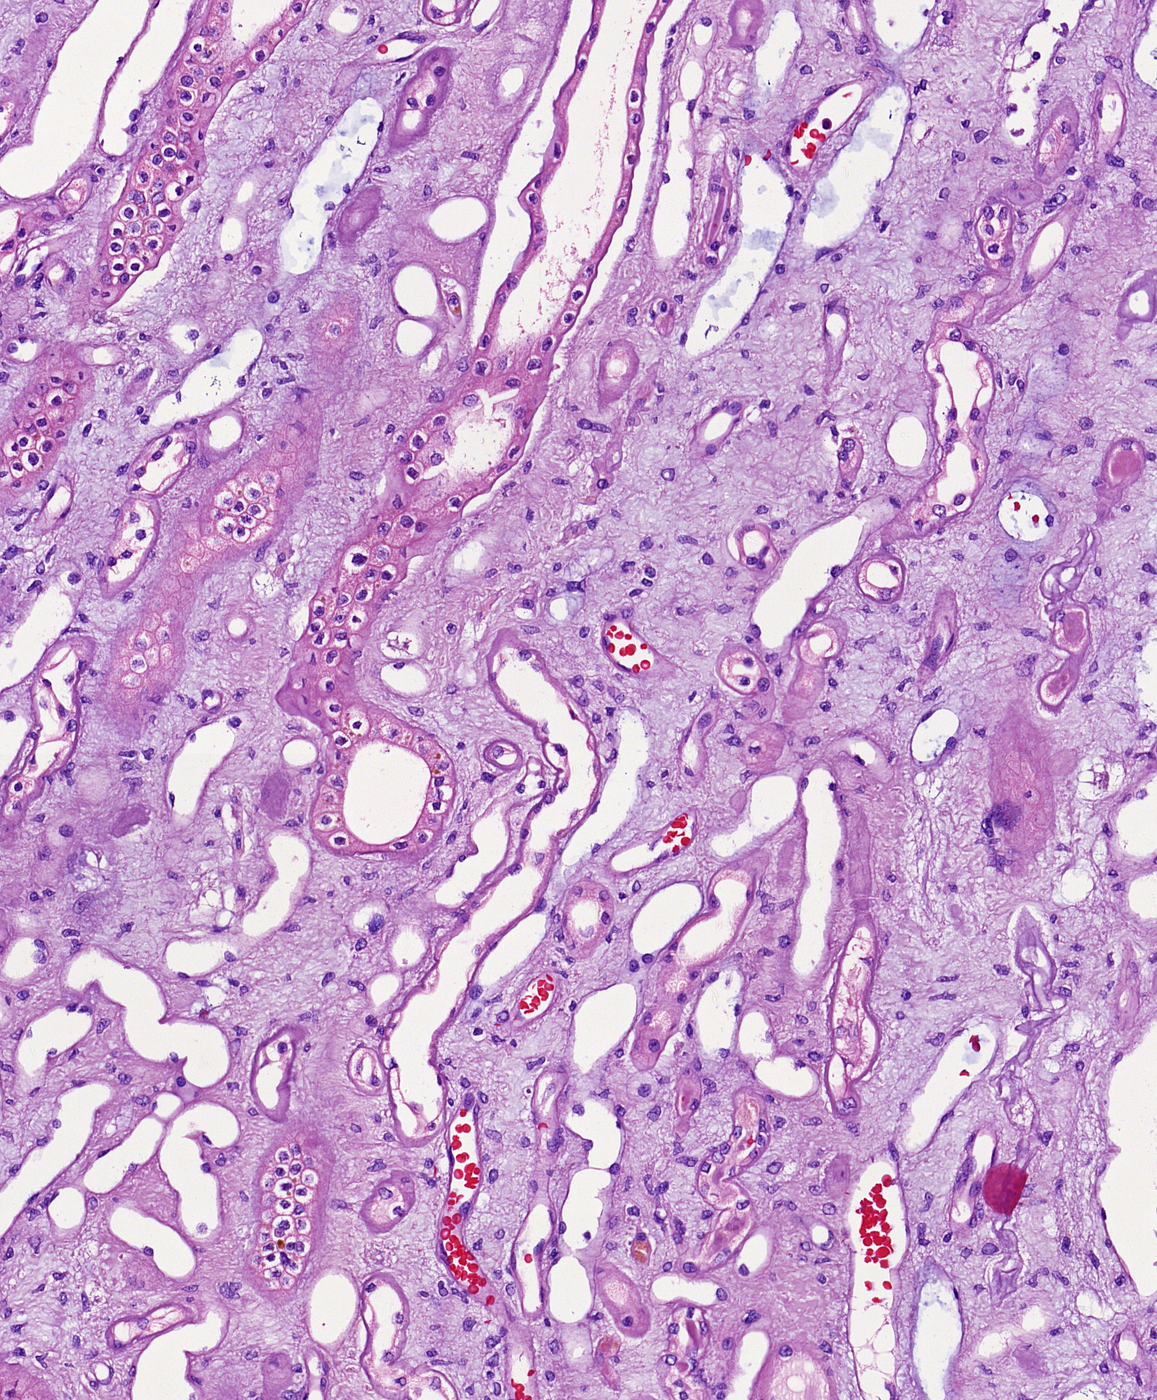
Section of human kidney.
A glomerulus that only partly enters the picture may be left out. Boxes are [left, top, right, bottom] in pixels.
No glomeruli in this field.